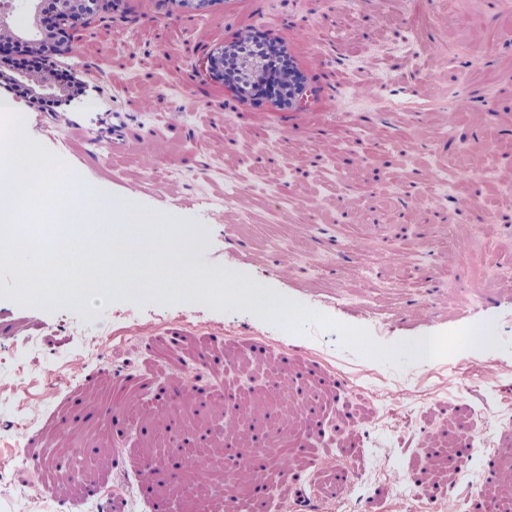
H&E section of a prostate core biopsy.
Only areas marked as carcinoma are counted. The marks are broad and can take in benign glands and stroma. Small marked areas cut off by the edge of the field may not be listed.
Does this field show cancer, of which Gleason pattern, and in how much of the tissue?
No carcinoma. Benign prostate.